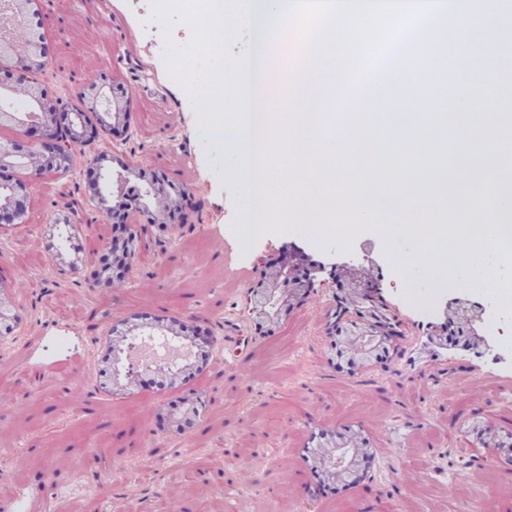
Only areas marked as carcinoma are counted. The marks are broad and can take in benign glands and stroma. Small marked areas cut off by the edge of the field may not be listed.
Prostate biopsy, hematoxylin and eosin, 10×.
Adenocarcinoma of the prostate, Gleason pattern 3 in about 40% of the tissue.